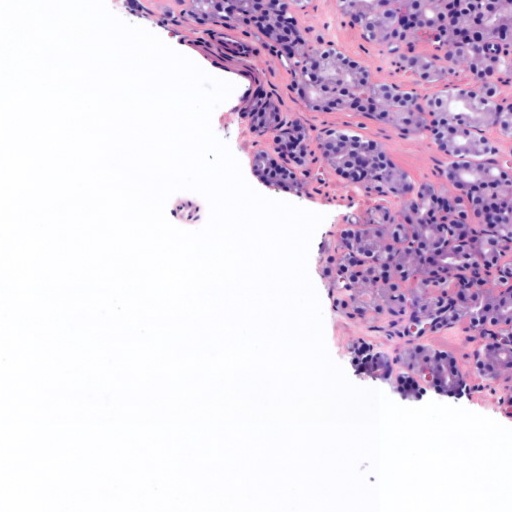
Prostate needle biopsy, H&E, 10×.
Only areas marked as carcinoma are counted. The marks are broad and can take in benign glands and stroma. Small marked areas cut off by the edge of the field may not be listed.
Adenocarcinoma, Gleason pattern 4 in about 85% of the tissue.